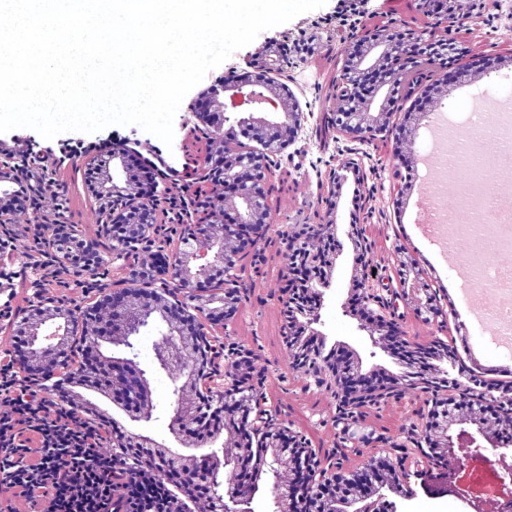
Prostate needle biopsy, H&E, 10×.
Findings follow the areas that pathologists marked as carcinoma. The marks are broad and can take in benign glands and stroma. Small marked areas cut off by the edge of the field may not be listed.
Adenocarcinoma of the prostate, Gleason pattern 3 in under 5% of the tissue.